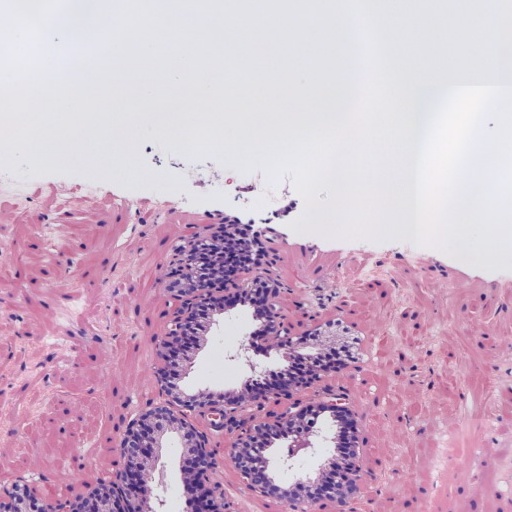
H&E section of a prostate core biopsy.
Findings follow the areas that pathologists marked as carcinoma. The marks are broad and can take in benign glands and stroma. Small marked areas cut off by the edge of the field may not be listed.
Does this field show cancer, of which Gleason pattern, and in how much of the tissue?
No carcinoma. Benign prostate.